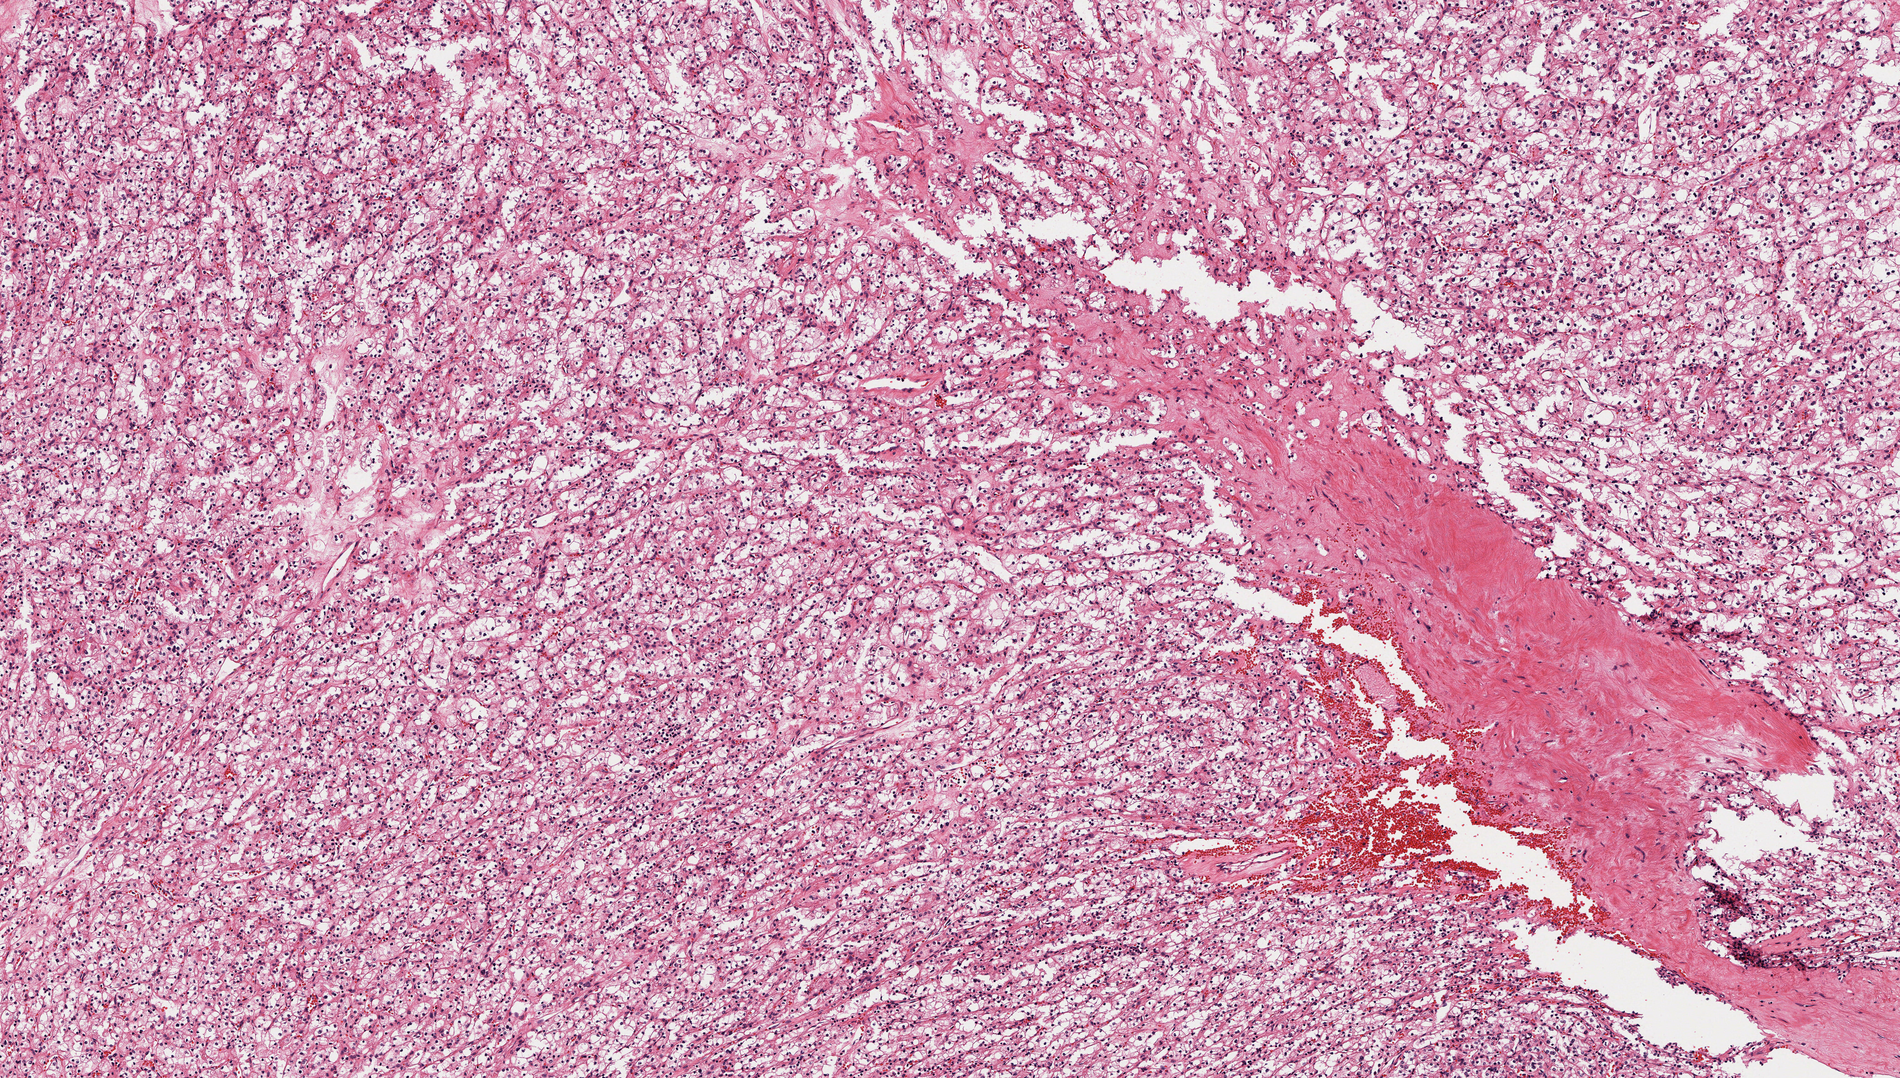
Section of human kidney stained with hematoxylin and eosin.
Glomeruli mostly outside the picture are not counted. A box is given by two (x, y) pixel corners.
No glomeruli in this field.